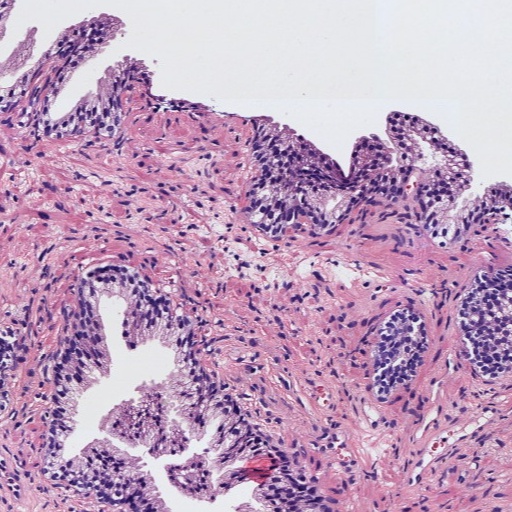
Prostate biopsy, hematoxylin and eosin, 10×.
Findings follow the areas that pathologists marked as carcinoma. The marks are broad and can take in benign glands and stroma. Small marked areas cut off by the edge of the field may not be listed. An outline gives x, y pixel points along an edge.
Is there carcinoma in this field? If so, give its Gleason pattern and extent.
No carcinoma. Benign prostate.